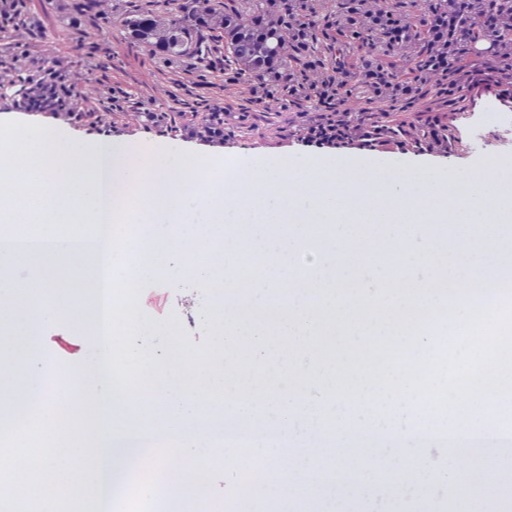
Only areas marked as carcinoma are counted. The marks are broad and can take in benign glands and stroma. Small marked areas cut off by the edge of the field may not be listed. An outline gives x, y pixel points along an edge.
Prostate biopsy, hematoxylin and eosin, 10×.
Adenocarcinoma of the prostate, Gleason pattern 5 in about 85% of the tissue.
Pattern 5:
0,0 0,112 174,103 300,148 398,148 444,112 511,103 511,0